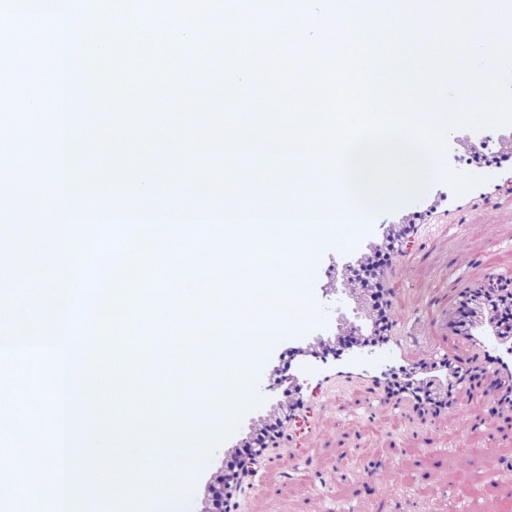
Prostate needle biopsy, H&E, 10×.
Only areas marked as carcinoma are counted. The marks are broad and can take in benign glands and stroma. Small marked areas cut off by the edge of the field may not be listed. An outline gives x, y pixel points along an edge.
Benign prostatic tissue; no carcinoma.